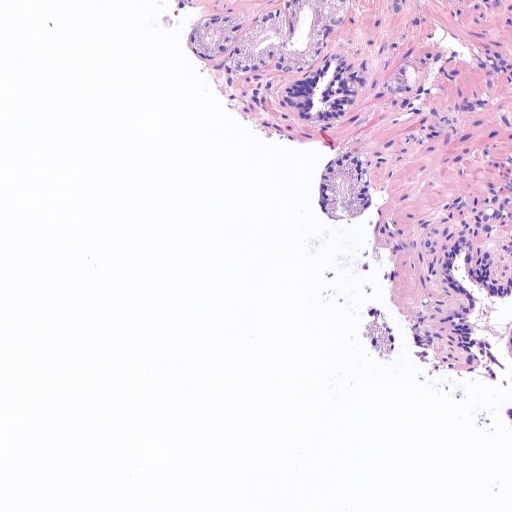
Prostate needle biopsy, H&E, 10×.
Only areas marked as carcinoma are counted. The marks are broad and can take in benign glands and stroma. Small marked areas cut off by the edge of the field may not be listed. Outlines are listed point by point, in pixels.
Diagnosis: adenocarcinoma of the prostate
Gleason pattern 3: about 15% of the tissue
Pattern 3:
360,0 272,0 260,8 204,5 194,8 183,44 206,70 236,84 298,79 325,64 351,31